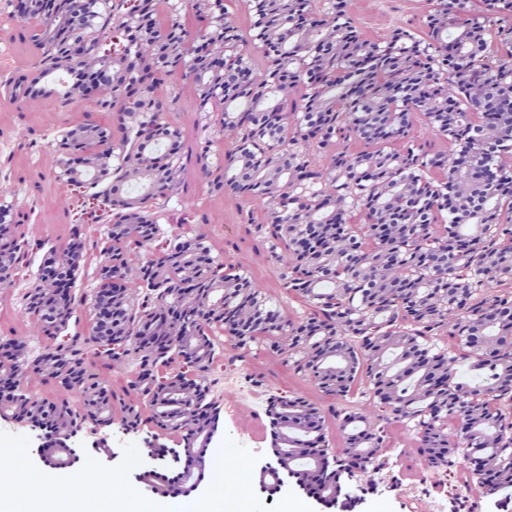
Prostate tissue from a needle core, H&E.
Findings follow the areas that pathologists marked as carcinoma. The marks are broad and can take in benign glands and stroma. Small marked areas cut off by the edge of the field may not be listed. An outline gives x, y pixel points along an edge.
Prostatic adenocarcinoma, Gleason pattern 4 in about 75% of the tissue.
No cribriform glands.
Pattern 4:
(0, 193) (0, 426) (32, 432) (52, 471) (82, 459) (78, 438) (110, 464) (115, 437) (139, 436) (145, 467) (131, 477) (163, 500) (195, 492) (227, 383) (274, 326) (261, 286) (142, 212) (43, 227)
(147, 0) (297, 351) (270, 398) (330, 511) (511, 511) (511, 15)